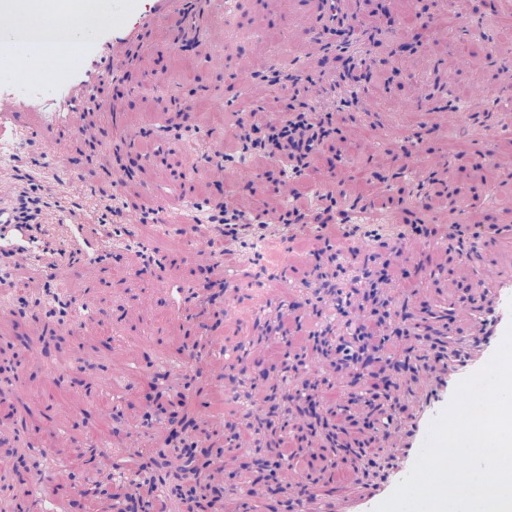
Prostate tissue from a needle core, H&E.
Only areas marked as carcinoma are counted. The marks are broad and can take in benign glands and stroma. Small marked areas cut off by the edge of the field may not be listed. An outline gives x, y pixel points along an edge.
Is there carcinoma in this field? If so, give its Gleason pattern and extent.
No carcinoma. Benign prostate.